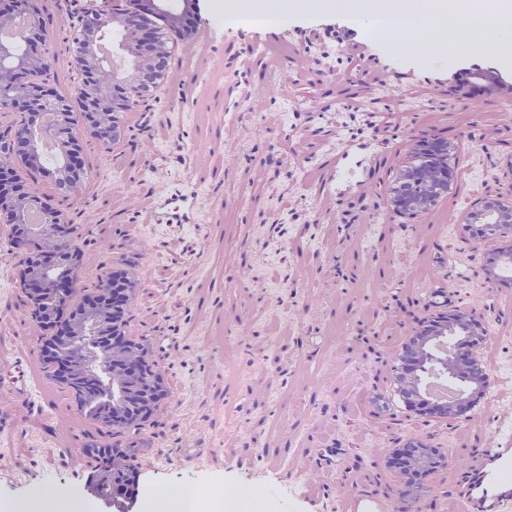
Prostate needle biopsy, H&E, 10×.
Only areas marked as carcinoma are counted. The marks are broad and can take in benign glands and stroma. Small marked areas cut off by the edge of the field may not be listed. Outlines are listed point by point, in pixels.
Diagnosis: adenocarcinoma of the prostate
Gleason pattern 3: about 40% of the tissue
Pattern 3:
0,0 0,245 38,372 86,432 68,444 84,492 101,511 135,511 141,451 169,404 162,355 131,312 144,240 127,238 79,298 82,160 114,153 148,111 169,57 204,32 194,0
498,68 475,68 450,76 449,90 471,105 470,122 459,135 439,131 417,156 399,159 386,188 386,215 403,234 444,209 454,230 454,245 479,257 487,285 467,302 437,305 405,334 393,363 395,403 416,427 386,460 384,511 428,511 433,483 445,476 460,491 462,508 511,511 511,485 489,488 492,467 511,456 511,433 469,468 463,469 458,462 462,433 489,404 490,345 511,310 511,192 494,188 469,211 464,210 466,185 487,135 490,112 506,91 506,76